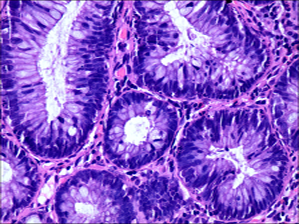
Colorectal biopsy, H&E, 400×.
Diagnosis: low-grade intraepithelial neoplasia.